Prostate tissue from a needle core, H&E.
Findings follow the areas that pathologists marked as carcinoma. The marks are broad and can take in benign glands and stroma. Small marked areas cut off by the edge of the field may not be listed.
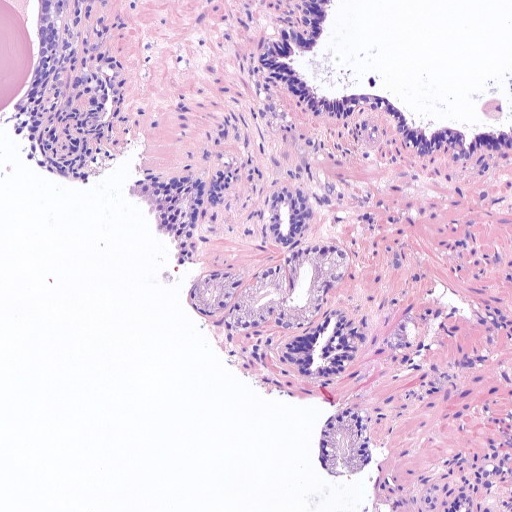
Adenocarcinoma, Gleason pattern 3 in about 10% of the tissue.